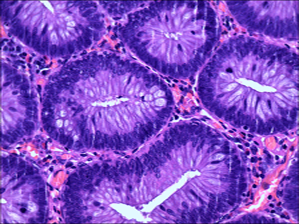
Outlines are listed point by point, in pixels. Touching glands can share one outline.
Endoscopic biopsy of the large bowel, hematoxylin and eosin.
Impression: low-grade intraepithelial neoplasia.
Epithelium:
0,0 0,25 54,59 83,50 105,31 92,0
0,59 0,146 10,148 33,135 35,93 24,72
0,156 0,223 43,223 46,205 39,171 15,153
46,86 44,127 51,138 76,150 138,146 159,130 174,105 167,84 144,66 94,51 62,67
239,150 205,124 177,125 127,164 77,166 59,201 65,223 212,223 245,196
100,3 113,18 117,19 123,13 138,7 142,0 100,0
130,14 117,32 119,38 161,74 190,79 215,49 217,26 207,0 153,0
230,38 200,75 195,90 203,105 253,135 298,129 298,55 251,37
225,0 239,23 248,30 272,37 298,39 298,0
226,223 286,223 280,218 266,217 249,212 240,213 232,221
298,151 277,189 277,195 292,223 298,223